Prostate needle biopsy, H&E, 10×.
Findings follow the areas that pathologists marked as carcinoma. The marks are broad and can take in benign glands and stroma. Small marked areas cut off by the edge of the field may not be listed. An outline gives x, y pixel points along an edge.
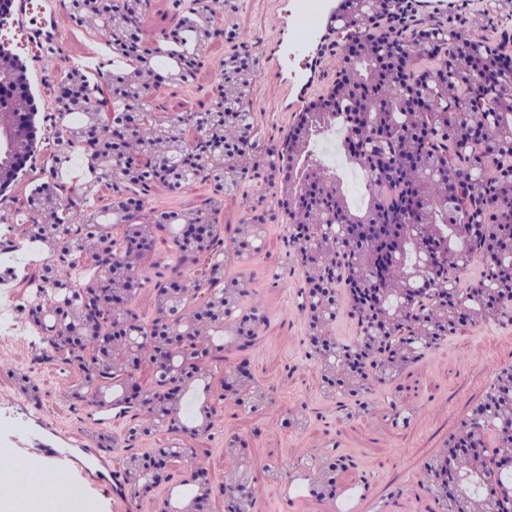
Adenocarcinoma, Gleason pattern 4 in about 85% of the tissue.
Pattern 4:
(3, 39) (0, 39) (0, 192) (13, 180) (30, 155) (37, 138) (38, 110) (26, 69)
(58, 2) (107, 59) (62, 74) (56, 138) (0, 199) (0, 283) (38, 339) (0, 357) (0, 384) (100, 450) (143, 511) (360, 511) (365, 470) (301, 402) (281, 412) (281, 458) (255, 455) (267, 321) (251, 264) (271, 247) (275, 167) (252, 0)
(460, 0) (347, 2) (287, 147) (303, 368) (340, 428) (404, 428) (441, 354) (511, 327) (511, 38)
(511, 376) (472, 400) (428, 468) (428, 496) (440, 511) (511, 511)